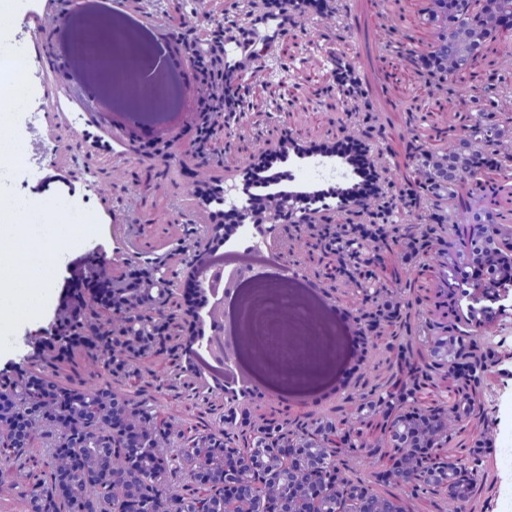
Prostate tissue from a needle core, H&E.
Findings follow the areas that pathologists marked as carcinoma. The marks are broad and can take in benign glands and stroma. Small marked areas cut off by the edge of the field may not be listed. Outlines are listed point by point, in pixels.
Diagnosis: adenocarcinoma
Gleason pattern 4: about 25% of the tissue
Cribriform pattern: absent.
Pattern 4:
0,371 0,511 425,511 479,485 421,406 331,460 316,436 226,431 86,363 28,356
358,0 367,44 391,77 443,90 480,81 511,86 511,0